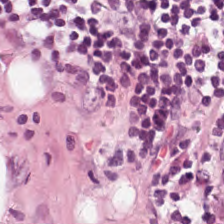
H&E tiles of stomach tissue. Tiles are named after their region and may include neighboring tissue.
Tissue class: lymphocyte aggregate.
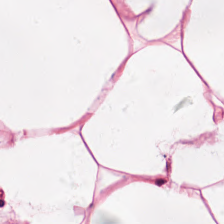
Tissue class: adipose tissue.
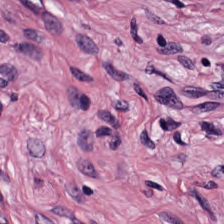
Tissue class: stroma.
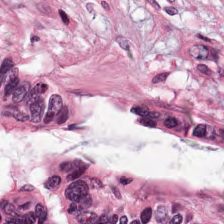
Tissue class: tumor epithelium.
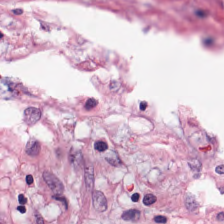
Tissue class: stroma.
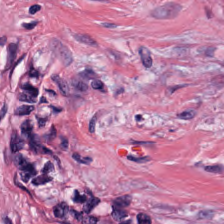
Tissue class: stroma.
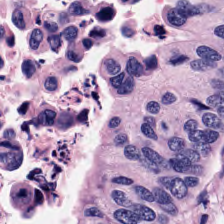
Tissue class: tumor epithelium.
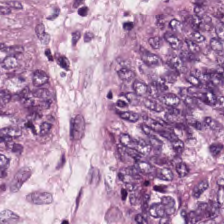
Tissue class: tumor epithelium.